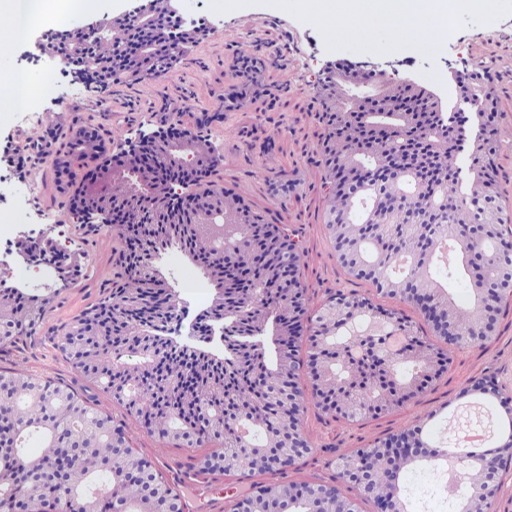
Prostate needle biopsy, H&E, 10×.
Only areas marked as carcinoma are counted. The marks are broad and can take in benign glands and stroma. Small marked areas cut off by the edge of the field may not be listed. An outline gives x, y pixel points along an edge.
Adenocarcinoma, Gleason pattern 4 in about 90% of the tissue.
There is a cribriform component.
Pattern 4:
59,36 89,97 9,154 83,285 55,302 0,292 0,511 410,511 416,463 444,464 457,511 497,511 511,476 511,374 488,362 511,333 506,69 465,66 460,118 442,127 406,74 317,67 300,138 327,262 306,305 313,188 283,163 297,87 233,38 218,87 162,84 217,33 176,1; excluding 153,87 152,97 158,112 168,117 150,124 133,134 127,135 120,140 114,140 112,137 115,119 113,111 118,102 126,97